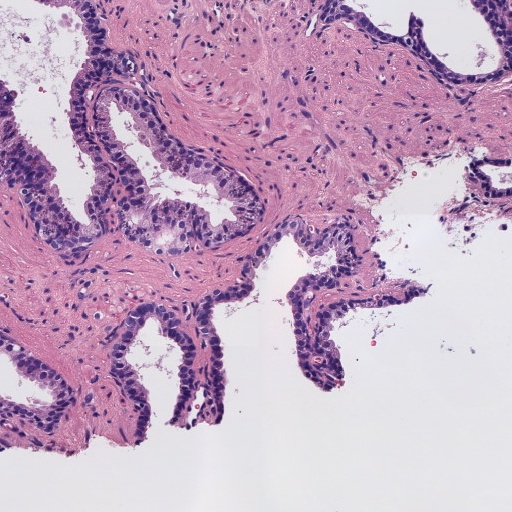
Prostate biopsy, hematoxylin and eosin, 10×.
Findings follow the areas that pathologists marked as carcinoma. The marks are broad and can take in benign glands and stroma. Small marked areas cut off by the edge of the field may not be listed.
Benign prostatic tissue; no carcinoma.